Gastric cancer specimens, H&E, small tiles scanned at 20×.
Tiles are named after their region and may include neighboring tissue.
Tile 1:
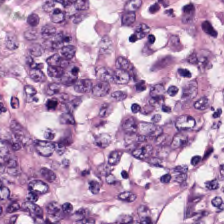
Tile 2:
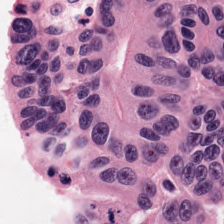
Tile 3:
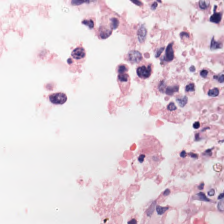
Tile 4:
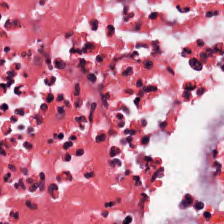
Tile 1: tumor epithelium.
Tile 2: tumor epithelium.
Tile 3: debris.
Tile 4: debris.